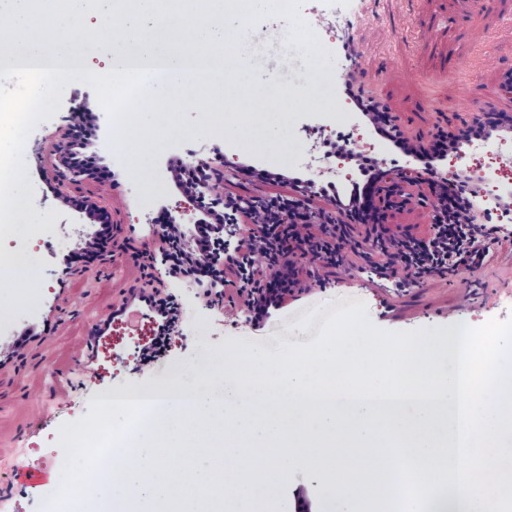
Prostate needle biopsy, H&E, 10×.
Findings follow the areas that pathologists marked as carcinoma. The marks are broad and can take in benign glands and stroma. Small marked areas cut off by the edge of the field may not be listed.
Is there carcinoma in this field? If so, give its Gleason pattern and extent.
No carcinoma. Benign prostate.